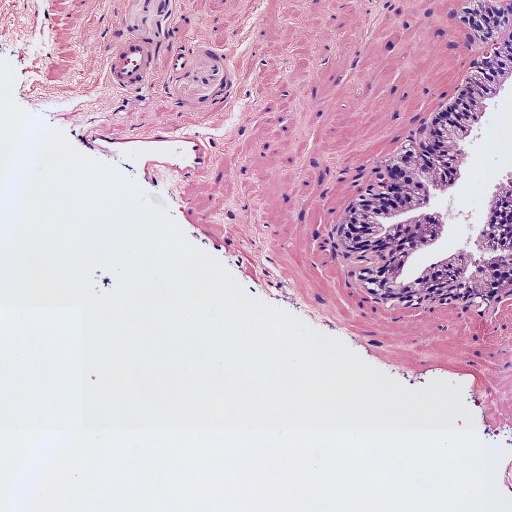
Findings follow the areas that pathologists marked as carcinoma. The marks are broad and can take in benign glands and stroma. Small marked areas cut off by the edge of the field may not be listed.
Prostate needle biopsy, H&E, 10×.
Benign prostatic tissue; no carcinoma.